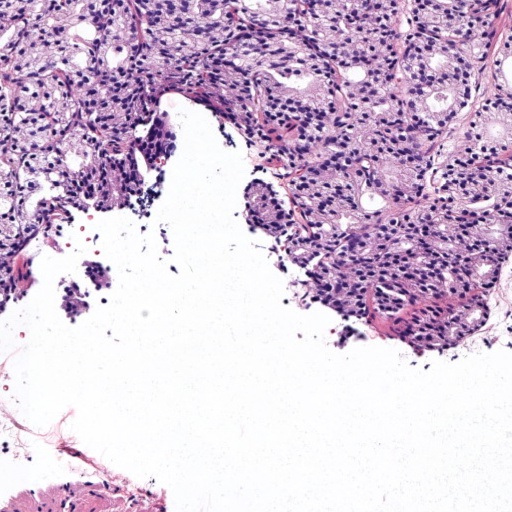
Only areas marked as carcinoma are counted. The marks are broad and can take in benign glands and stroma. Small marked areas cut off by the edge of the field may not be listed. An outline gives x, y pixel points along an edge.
H&E section of a prostate core biopsy.
Diagnosis: adenocarcinoma of the prostate
Gleason pattern 4: about 80% of the tissue
Pattern 4:
(0, 0) (0, 275) (45, 202) (182, 97) (277, 169) (324, 308) (414, 350) (475, 329) (511, 231) (511, 0)